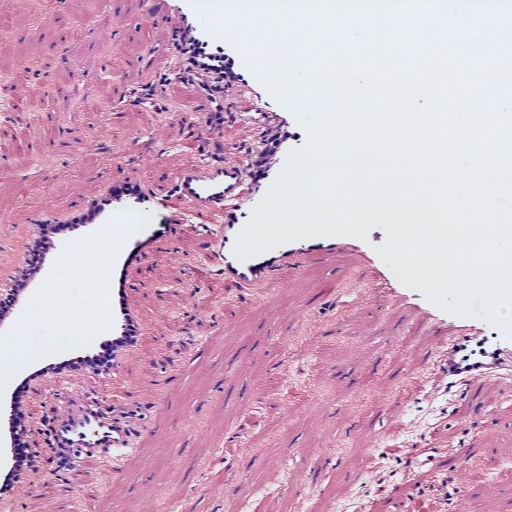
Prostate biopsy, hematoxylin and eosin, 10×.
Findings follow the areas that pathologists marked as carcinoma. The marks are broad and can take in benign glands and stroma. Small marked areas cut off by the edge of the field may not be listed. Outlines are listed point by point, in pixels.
No carcinoma. Benign prostate.